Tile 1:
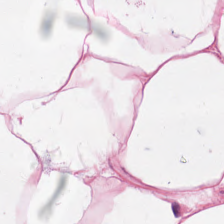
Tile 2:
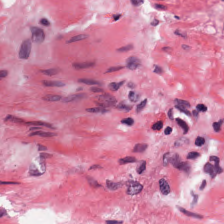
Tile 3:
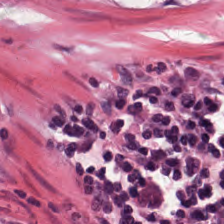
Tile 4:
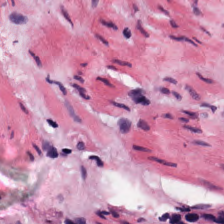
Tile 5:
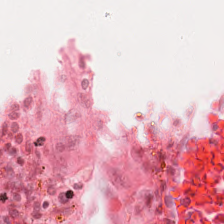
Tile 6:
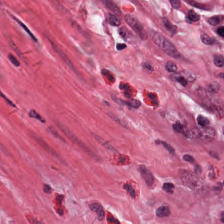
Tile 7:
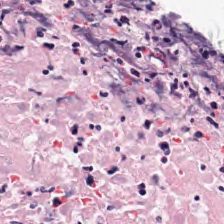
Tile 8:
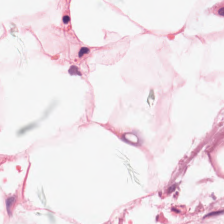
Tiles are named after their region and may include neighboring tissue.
Gastric cancer specimens, H&E, small tiles scanned at 20×.
Tile 1: adipose tissue.
Tile 2: smooth muscle.
Tile 3: lymphocyte aggregate.
Tile 4: smooth muscle.
Tile 5: debris.
Tile 6: smooth muscle.
Tile 7: debris.
Tile 8: adipose tissue.